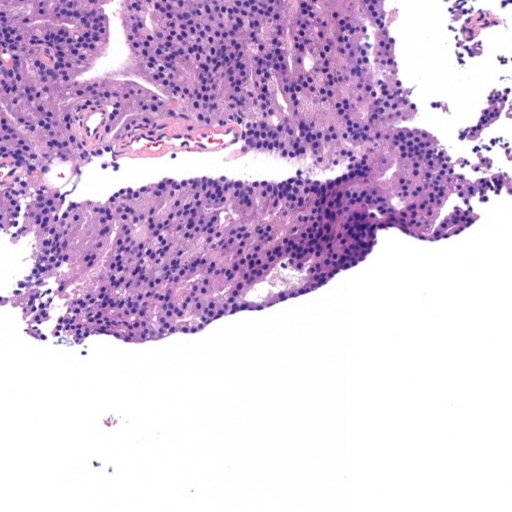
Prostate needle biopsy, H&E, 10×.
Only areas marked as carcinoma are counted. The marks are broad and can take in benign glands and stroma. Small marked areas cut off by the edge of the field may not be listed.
Adenocarcinoma of the prostate, Gleason pattern 4 in about 85% of the tissue.
No cribriform glands.